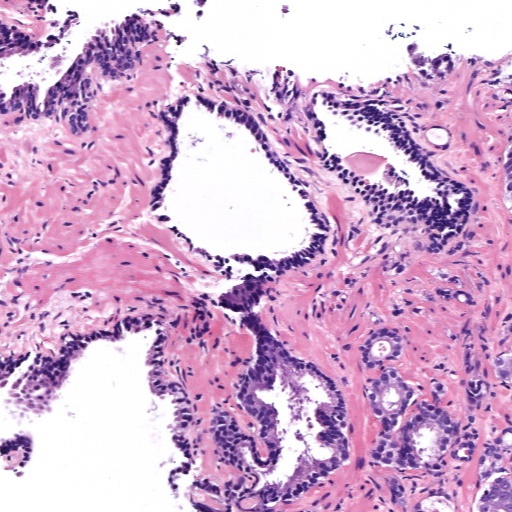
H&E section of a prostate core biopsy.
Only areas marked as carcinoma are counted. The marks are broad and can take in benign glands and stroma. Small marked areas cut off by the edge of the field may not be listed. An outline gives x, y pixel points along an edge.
Adenocarcinoma, Gleason pattern 3 in under 5% of the tissue.
Pattern 3:
(376, 326) (365, 334) (360, 353) (362, 362) (372, 372) (365, 386) (368, 407) (383, 425) (386, 437) (401, 427) (403, 413) (413, 402) (415, 392) (397, 368) (405, 349) (403, 334) (393, 326)